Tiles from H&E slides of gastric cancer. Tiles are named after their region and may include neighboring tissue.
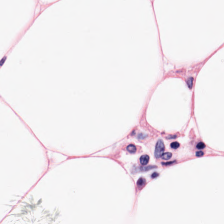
Tissue type: adipose tissue.
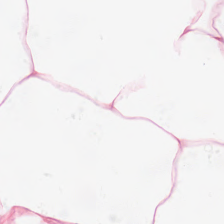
Tissue type: adipose tissue.
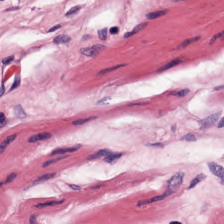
Tissue type: muscle.
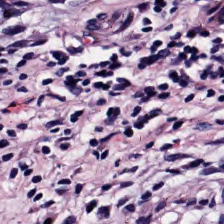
Tissue type: stroma.